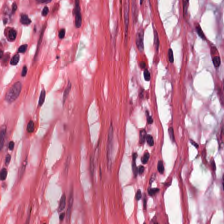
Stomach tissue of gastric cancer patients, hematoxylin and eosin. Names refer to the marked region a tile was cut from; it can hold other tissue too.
Tissue class: smooth muscle.
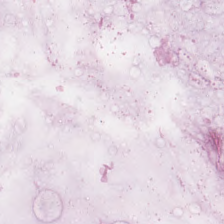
Tissue class: mucin.
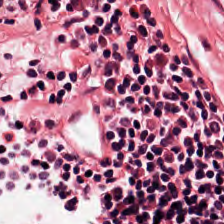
Tissue class: lymphocyte aggregate.
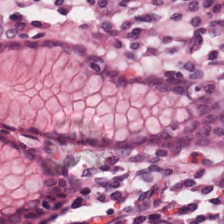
Tissue class: normal gastric mucosa.
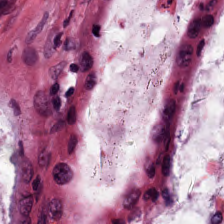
Tissue class: tumor epithelium.
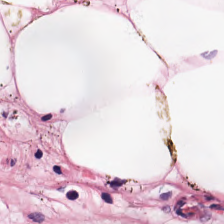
Tissue class: adipose tissue.